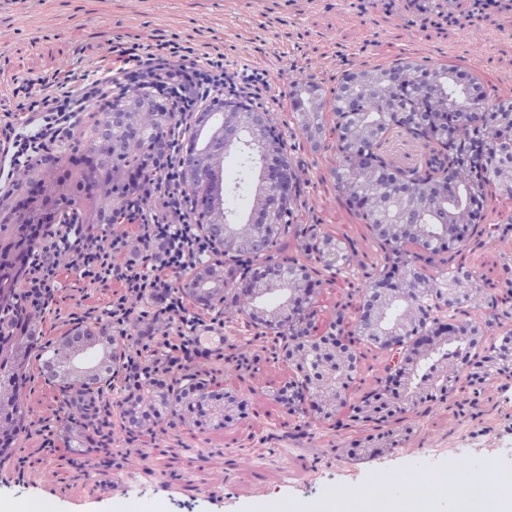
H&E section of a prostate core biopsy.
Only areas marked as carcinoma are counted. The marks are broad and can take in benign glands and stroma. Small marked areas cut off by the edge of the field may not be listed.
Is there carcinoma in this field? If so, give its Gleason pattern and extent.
Yes: adenocarcinoma of the prostate, Gleason pattern 4.
Pattern 4 in about 80% of the tissue.
No cribriform glands.